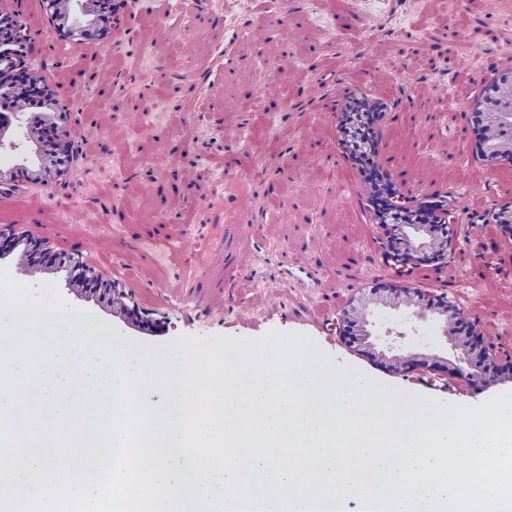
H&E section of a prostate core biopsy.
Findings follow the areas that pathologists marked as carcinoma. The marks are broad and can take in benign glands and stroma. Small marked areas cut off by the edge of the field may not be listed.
No carcinoma. Benign prostate.